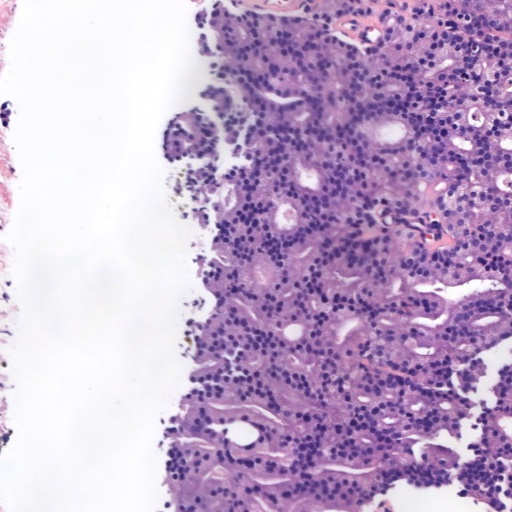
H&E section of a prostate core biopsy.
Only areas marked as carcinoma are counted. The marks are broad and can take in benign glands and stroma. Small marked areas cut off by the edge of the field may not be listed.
Adenocarcinoma, Gleason pattern 4 in about 80% of the tissue.
Cribriform glands are present.